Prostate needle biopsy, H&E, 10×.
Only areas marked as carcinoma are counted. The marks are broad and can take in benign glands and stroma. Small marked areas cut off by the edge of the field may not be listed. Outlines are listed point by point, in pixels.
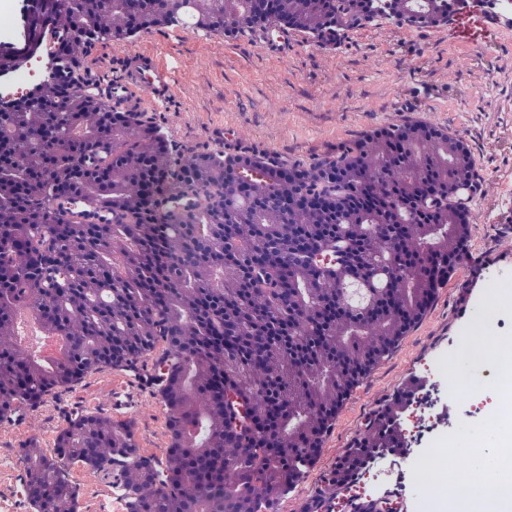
Adenocarcinoma, Gleason pattern 4 in about 65% of the tissue.
Cribriform glands are present.
Pattern 4:
24,0 0,80 26,76 0,89 0,429 149,354 178,363 149,459 127,412 43,447 19,439 22,490 37,511 81,511 73,466 115,480 131,511 271,511 455,284 475,165 429,129 290,161 196,149 118,107 74,38 259,21 313,44 456,21 482,0